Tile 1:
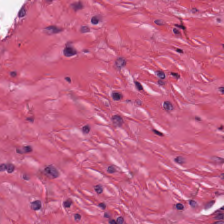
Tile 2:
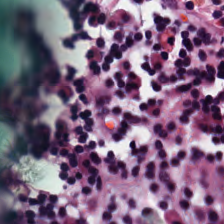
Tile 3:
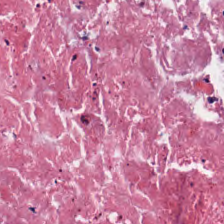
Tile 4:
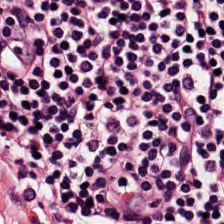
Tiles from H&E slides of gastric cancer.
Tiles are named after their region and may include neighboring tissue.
Tile 1: smooth muscle.
Tile 2: lymphocyte aggregate.
Tile 3: debris.
Tile 4: lymphocyte aggregate.